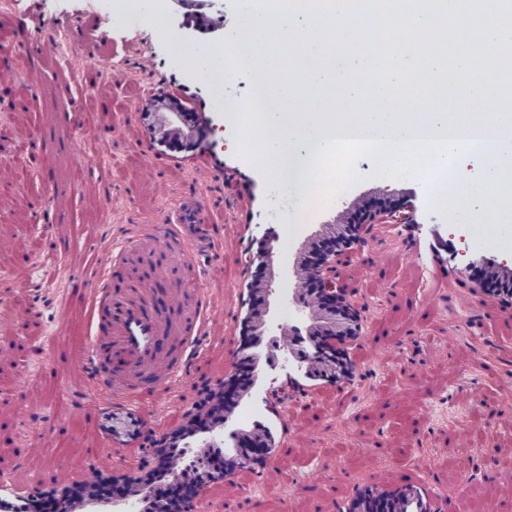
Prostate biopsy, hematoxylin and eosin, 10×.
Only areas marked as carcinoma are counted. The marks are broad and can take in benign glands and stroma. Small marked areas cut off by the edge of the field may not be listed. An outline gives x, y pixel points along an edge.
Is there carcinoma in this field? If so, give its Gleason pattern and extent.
Benign prostatic tissue; no carcinoma.